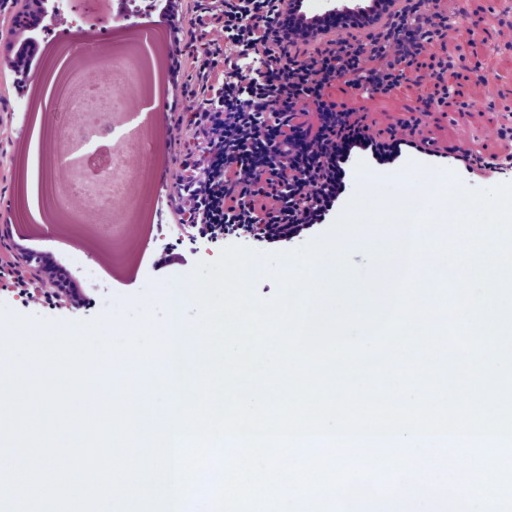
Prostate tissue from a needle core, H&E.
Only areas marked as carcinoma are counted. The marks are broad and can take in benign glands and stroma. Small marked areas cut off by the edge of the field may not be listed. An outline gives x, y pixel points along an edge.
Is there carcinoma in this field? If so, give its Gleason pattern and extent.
Benign prostatic tissue; no carcinoma.